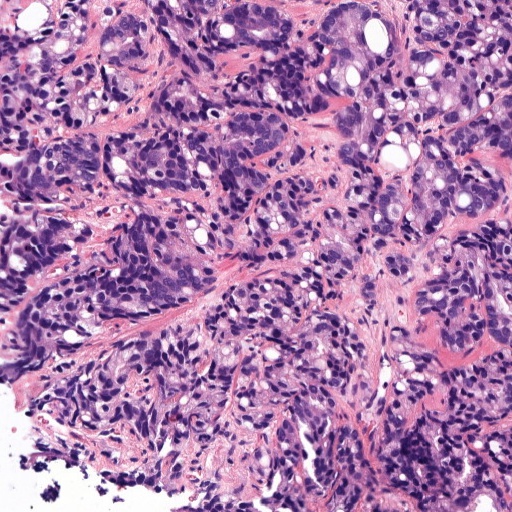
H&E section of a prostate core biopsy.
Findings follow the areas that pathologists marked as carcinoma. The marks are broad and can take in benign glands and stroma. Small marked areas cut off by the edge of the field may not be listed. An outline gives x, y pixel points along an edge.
Diagnosis: adenocarcinoma
Gleason pattern 4: about 35% of the tissue
Pattern 4:
511,0 415,2 397,80 403,43 391,16 340,0 292,49 247,60 207,86 178,77 160,88 147,113 105,140 105,186 125,203 195,191 219,199 256,238 294,238 318,182 266,173 257,160 287,145 296,121 345,97 330,129 347,141 337,160 360,177 341,207 368,216 383,250 424,250 458,220 451,215 462,156 479,162 474,156 490,145 511,161
381,444 381,469 391,486 414,510 511,511 488,485 477,452 468,436 476,426 446,425 432,418 419,418
504,207 465,220 482,221 445,239 427,276 409,293 413,314 436,320 442,352 463,352 477,337 490,338 486,352 445,375 442,408 461,423 492,421 511,409 511,216 497,213